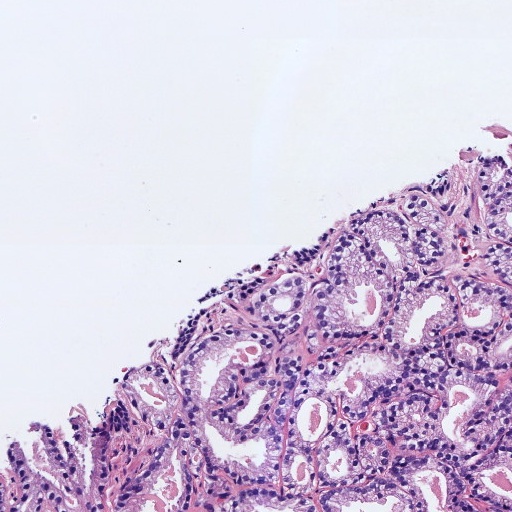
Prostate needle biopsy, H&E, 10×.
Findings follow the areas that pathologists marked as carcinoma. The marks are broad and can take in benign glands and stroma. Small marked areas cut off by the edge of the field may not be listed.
Prostatic adenocarcinoma, Gleason pattern 3 in nearly all of the tissue.